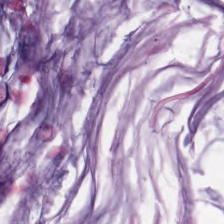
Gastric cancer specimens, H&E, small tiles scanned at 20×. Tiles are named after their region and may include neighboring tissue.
Mucus.
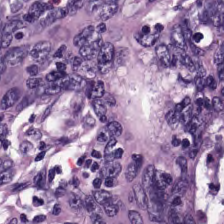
Tumor epithelium.